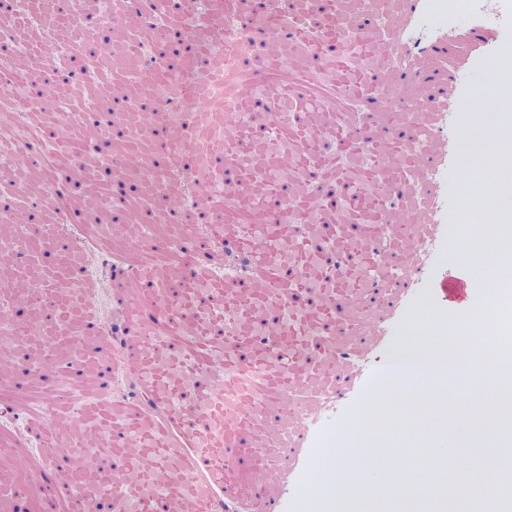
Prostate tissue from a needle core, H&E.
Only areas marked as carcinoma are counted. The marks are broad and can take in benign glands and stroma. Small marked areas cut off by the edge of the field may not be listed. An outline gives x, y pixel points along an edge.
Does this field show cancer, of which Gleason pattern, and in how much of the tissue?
No carcinoma. Benign prostate.